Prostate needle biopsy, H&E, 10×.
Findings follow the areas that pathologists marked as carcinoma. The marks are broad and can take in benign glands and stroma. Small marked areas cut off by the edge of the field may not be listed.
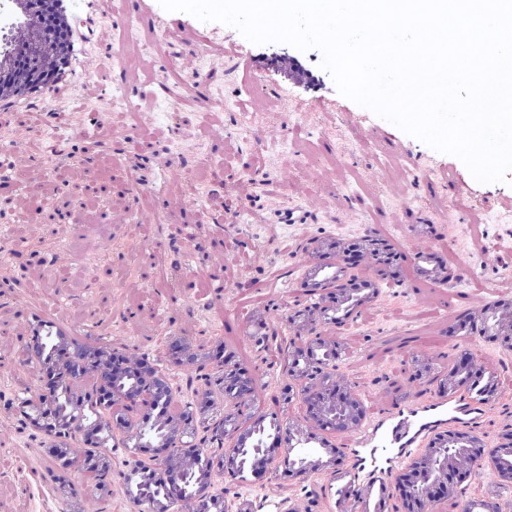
Prostatic adenocarcinoma, Gleason pattern 3 in about 55% of the tissue.